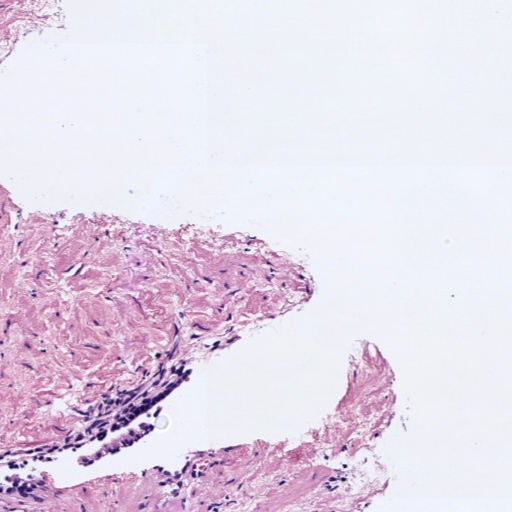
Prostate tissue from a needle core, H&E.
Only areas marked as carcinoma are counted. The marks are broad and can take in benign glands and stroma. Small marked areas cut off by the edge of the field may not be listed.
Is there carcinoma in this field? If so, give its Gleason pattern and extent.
Benign prostatic tissue; no carcinoma.